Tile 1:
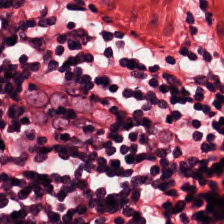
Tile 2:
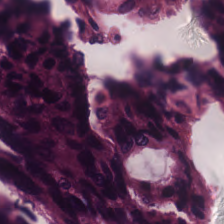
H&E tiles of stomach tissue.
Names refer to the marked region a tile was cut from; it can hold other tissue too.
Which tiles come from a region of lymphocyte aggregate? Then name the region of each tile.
Tile 1.
Tile 1: lymphocyte aggregate.
Tile 2: tumor epithelium.